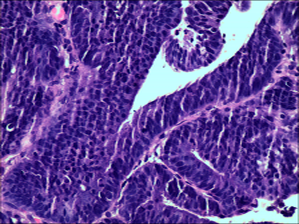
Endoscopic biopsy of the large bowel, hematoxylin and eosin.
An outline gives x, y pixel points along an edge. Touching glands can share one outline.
Tumor epithelium:
39,0 0,0 0,157 23,137 41,105 42,83 59,66 60,36 33,19
67,0 79,58 100,68 0,180 6,201 52,223 217,223 206,217 245,213 259,197 293,213 283,201 298,193 298,0 275,0 226,62 137,111 161,46 176,69 214,60 230,1 189,0 187,25 201,35 187,51 170,34 180,0
0,210 0,223 25,223 25,220 12,212
The findings are those of colorectal adenocarcinoma.